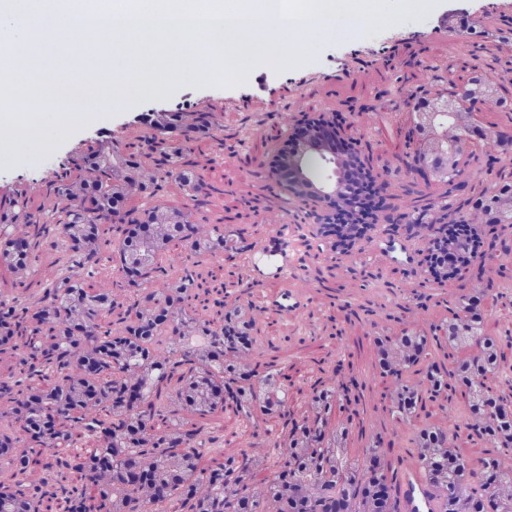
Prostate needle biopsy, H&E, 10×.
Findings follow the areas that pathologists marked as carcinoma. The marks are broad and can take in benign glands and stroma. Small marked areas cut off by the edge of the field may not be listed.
Adenocarcinoma, Gleason pattern 5 in about 60% and pattern 4 in under 5% of the tissue.